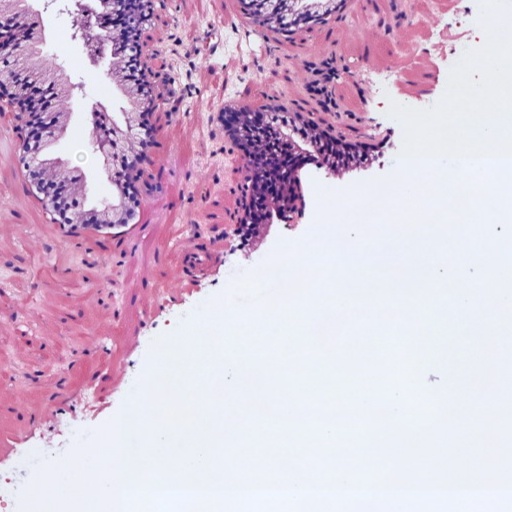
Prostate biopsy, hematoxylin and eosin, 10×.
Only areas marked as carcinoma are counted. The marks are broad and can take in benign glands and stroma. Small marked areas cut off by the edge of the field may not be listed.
Benign prostatic tissue; no carcinoma.